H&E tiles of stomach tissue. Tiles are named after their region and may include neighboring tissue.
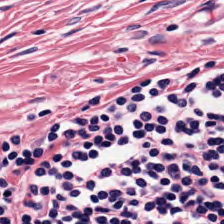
Tissue type: lymphocyte aggregate.
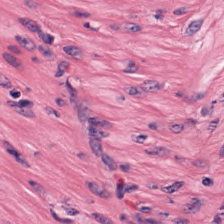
Tissue type: smooth muscle.
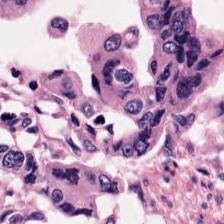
Tissue type: tumor epithelium.
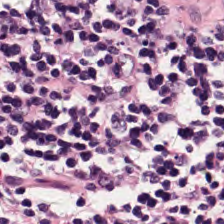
Tissue type: lymphocyte aggregate.
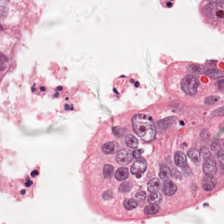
Tissue type: tumor epithelium.
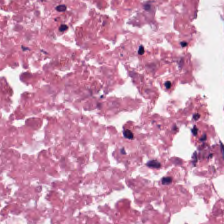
Tissue type: debris.